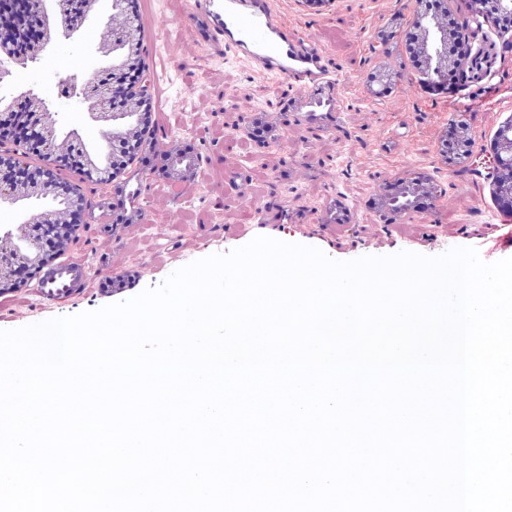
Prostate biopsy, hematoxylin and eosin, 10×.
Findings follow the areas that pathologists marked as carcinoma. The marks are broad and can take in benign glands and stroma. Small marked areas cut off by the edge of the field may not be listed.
Adenocarcinoma of the prostate, Gleason pattern 3 in about 65% of the tissue.